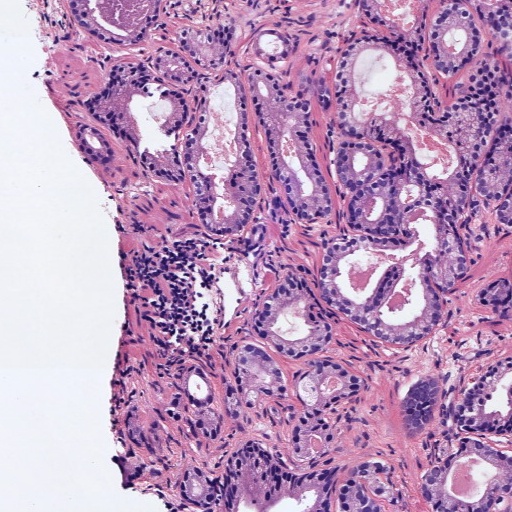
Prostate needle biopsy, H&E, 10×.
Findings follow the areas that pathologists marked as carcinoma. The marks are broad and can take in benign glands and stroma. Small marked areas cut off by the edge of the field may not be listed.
Diagnosis: adenocarcinoma
Gleason pattern 4: about 20% of the tissue
Gleason pattern 3: under 5% of the tissue
Cribriform pattern: absent.